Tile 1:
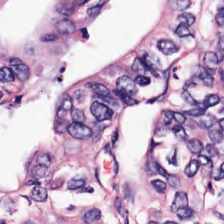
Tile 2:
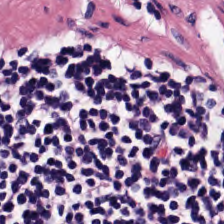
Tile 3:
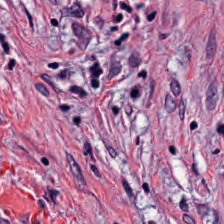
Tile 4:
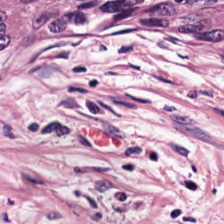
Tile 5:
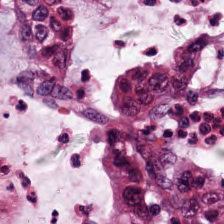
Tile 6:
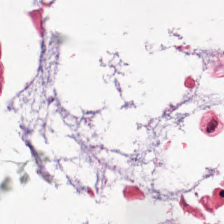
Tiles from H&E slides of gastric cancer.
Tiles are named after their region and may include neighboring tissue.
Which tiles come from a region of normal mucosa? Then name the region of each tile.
None of them.
Tile 1: tumor epithelium.
Tile 2: lymphocyte aggregate.
Tile 3: stroma.
Tile 4: stroma.
Tile 5: tumor epithelium.
Tile 6: mucus.